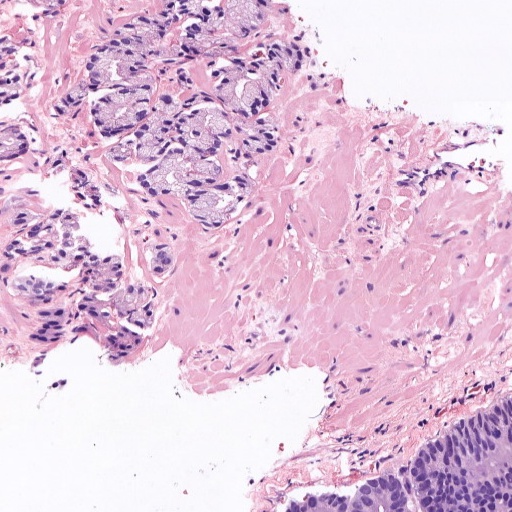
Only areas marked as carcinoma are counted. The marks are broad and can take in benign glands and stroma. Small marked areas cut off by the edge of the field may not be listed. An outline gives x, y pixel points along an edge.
Prostate tissue from a needle core, H&E.
Adenocarcinoma of the prostate, Gleason pattern 4 in about 25% of the tissue.
Pattern 4:
269,0 175,0 166,13 126,13 79,66 79,113 100,143 97,160 125,173 132,197 180,209 203,236 247,207 250,165 282,142 274,100 306,66 298,37 259,34
511,395 430,434 400,469 358,485 348,511 511,511